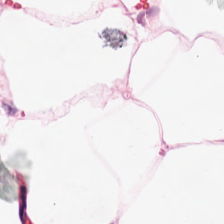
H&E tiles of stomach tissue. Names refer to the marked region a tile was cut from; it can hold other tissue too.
Tissue type: adipose tissue.
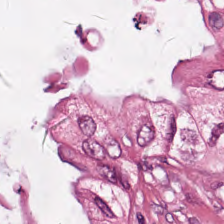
Tissue type: tumor epithelium.
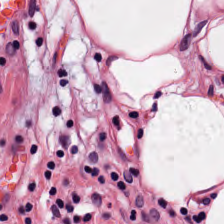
Tissue type: adipose tissue.
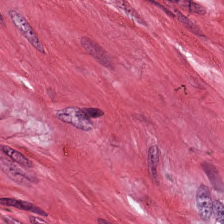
Tissue type: muscle.
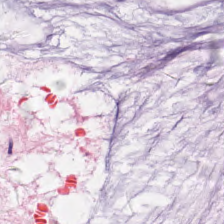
Tissue type: mucus.
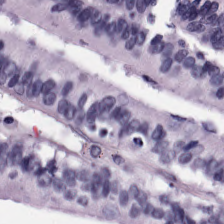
Tissue type: tumor epithelium.